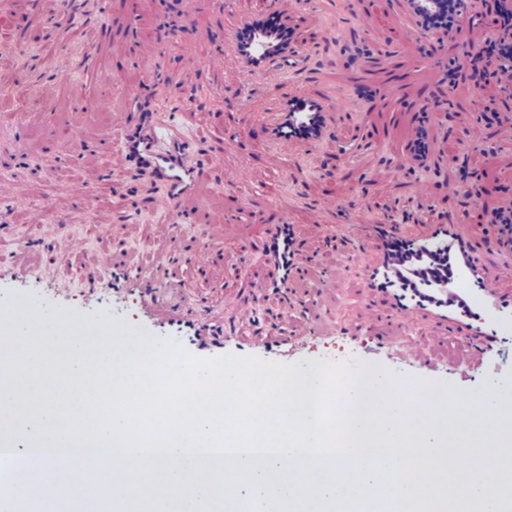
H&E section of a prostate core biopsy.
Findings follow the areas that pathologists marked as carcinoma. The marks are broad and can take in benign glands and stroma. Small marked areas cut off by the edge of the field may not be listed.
Benign prostatic tissue; no carcinoma.